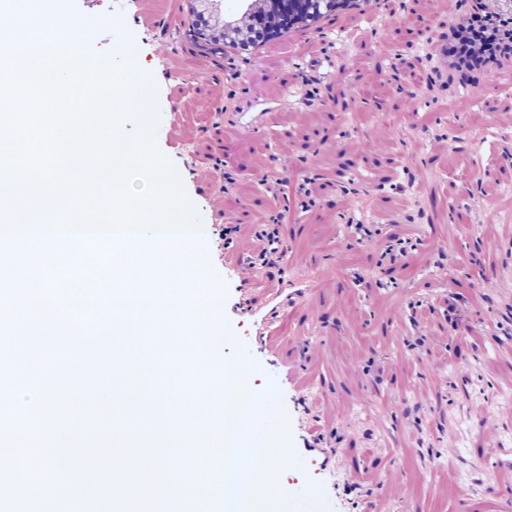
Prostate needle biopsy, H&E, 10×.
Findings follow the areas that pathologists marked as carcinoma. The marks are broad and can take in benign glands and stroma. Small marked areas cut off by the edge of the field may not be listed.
Benign prostatic tissue; no carcinoma.